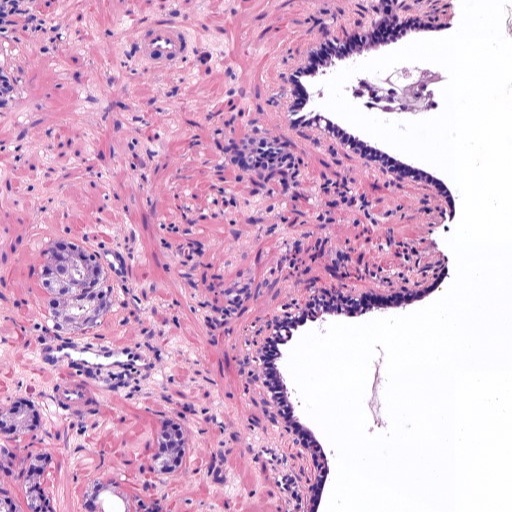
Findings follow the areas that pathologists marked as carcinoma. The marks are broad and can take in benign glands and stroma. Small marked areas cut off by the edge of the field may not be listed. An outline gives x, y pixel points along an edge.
H&E section of a prostate core biopsy.
Adenocarcinoma, Gleason pattern 4 in under 5% and pattern 3 in under 5% of the tissue.
Pattern 4:
59,450 51,446 37,453 8,477 2,467 4,455 0,447 0,511 56,511 54,488
Pattern 3:
26,397 12,401 6,409 0,411 0,433 3,435 6,434 12,438 21,437 39,428 42,423 40,411